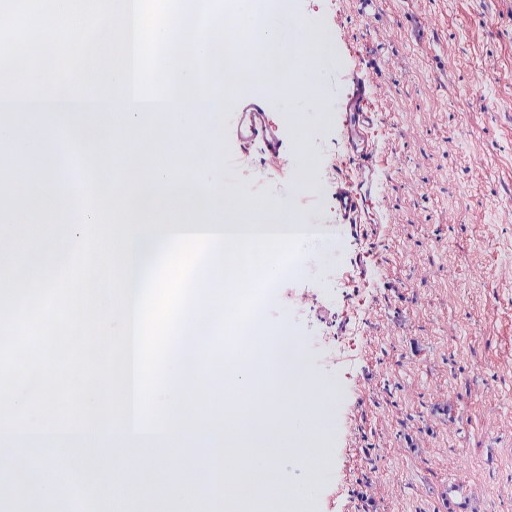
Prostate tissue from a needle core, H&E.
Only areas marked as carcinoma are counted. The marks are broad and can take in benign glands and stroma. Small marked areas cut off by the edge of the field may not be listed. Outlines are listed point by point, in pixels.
Diagnosis: adenocarcinoma
Gleason pattern 5: about 20% of the tissue
Pattern 5:
388,290 368,329 348,511 472,511 437,468 417,399 423,349 407,305
393,0 394,9 403,20 408,22 410,32 420,46 431,83 444,94 452,93 447,64 440,56 440,51 446,46 446,36 442,41 439,35 442,14 434,0
474,0 475,28 481,53 485,59 497,62 494,40 507,40 511,46 511,0